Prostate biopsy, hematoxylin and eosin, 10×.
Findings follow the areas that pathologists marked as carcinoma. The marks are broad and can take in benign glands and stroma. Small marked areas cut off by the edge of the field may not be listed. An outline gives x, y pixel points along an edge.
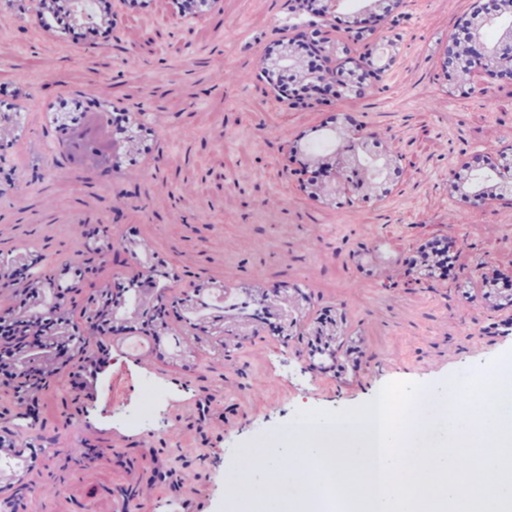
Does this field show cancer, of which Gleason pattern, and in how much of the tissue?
Yes: adenocarcinoma, Gleason pattern 4.
Pattern 4 in about 50% of the tissue.
No cribriform glands.
Pattern 4:
(0, 411) (0, 496) (22, 491) (37, 478) (35, 469) (44, 459) (44, 453) (20, 440) (11, 426) (11, 418)
(0, 254) (0, 388) (27, 414) (66, 373) (76, 390) (70, 414) (86, 409) (116, 352) (206, 373) (208, 361) (246, 356) (276, 337) (315, 360) (334, 352) (338, 372) (355, 388) (366, 384) (369, 352) (342, 309) (344, 289) (322, 304) (311, 293) (178, 269) (129, 222) (84, 221) (43, 246)
(0, 78) (0, 192) (18, 180) (20, 161) (34, 150) (61, 155) (78, 173) (102, 176) (127, 173) (166, 148) (166, 132) (153, 119) (115, 100) (80, 91) (58, 96) (46, 110) (44, 131) (33, 140) (27, 139) (24, 89) (15, 80)
(0, 0) (26, 32) (66, 48) (98, 48) (126, 38) (137, 27) (137, 12) (158, 6) (158, 0)
(229, 46) (235, 59) (259, 46) (247, 73) (256, 98) (309, 120) (286, 147) (311, 205) (351, 208) (416, 185) (466, 205) (511, 205) (511, 0) (455, 0) (418, 45) (413, 33) (438, 0) (269, 0)
(337, 281) (341, 286) (345, 286) (350, 279) (360, 279) (375, 285) (405, 281) (413, 286) (440, 286) (447, 301) (466, 308) (491, 308) (495, 311) (511, 308) (511, 265) (505, 270) (482, 269) (474, 274) (465, 260) (466, 256) (458, 247) (433, 231) (418, 233) (402, 247) (401, 267) (385, 257) (375, 245) (349, 242) (346, 267)